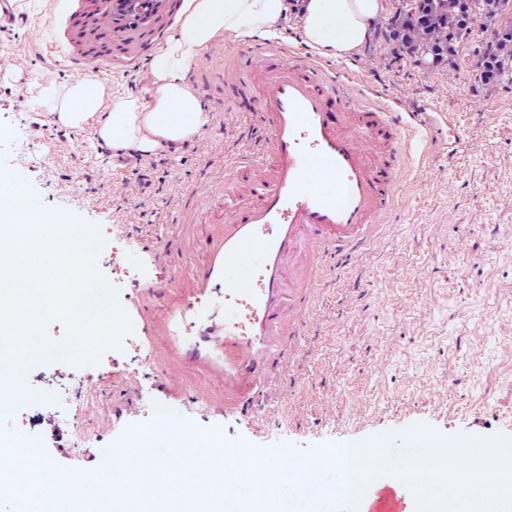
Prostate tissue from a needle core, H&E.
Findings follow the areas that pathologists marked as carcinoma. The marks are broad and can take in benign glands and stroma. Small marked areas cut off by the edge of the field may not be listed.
Adenocarcinoma of the prostate, Gleason pattern 5 in about 5% of the tissue.